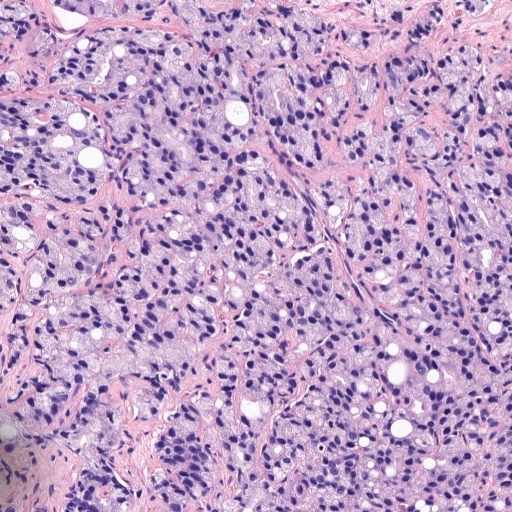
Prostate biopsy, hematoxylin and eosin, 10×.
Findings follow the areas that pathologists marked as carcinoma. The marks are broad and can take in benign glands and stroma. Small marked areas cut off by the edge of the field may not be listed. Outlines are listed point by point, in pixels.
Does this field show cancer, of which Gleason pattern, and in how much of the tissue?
Yes: adenocarcinoma, Gleason pattern 4.
Pattern 4 in about 85% of the tissue.
Pattern 4:
0,0 0,258 35,319 10,424 77,462 50,511 511,511 511,259 388,148 376,65 196,0